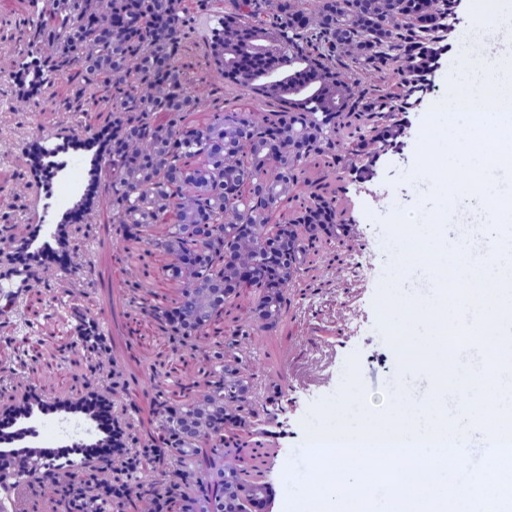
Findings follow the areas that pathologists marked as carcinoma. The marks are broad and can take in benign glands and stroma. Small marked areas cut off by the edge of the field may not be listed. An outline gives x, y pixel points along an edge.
Prostate biopsy, hematoxylin and eosin, 10×.
Diagnosis: adenocarcinoma
Gleason pattern 4: about 45% of the tissue
Cribriform glands are present.
Pattern 4:
(0, 0) (55, 41) (76, 121) (129, 122) (102, 194) (102, 262) (124, 322) (187, 346) (267, 343) (297, 327) (350, 239) (371, 154) (196, 89) (198, 15) (180, 0)
(207, 20) (204, 55) (222, 82) (239, 96) (317, 121) (334, 119) (351, 99) (351, 84) (330, 73) (278, 22) (247, 6) (226, 7)
(277, 0) (299, 17) (328, 57) (374, 77) (415, 65) (445, 43) (465, 0)